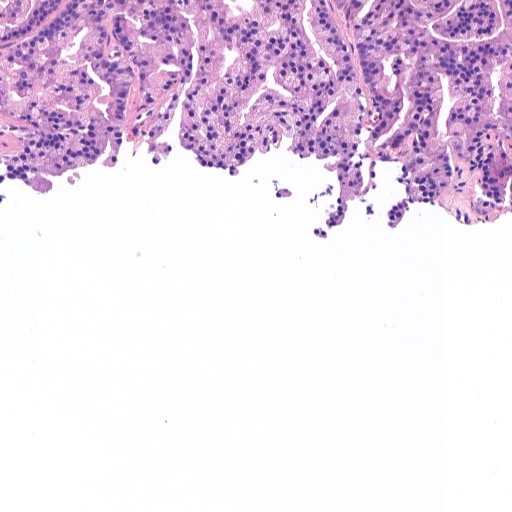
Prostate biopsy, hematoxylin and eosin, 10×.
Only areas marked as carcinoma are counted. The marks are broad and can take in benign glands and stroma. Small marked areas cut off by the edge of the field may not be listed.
Adenocarcinoma of the prostate, Gleason pattern 4 in about 85% of the tissue.